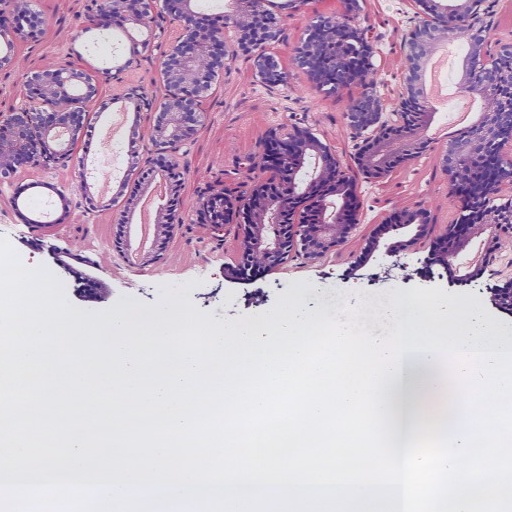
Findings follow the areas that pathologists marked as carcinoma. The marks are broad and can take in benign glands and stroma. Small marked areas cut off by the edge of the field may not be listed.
Prostate biopsy, hematoxylin and eosin, 10×.
Prostatic adenocarcinoma, Gleason pattern 3 in nearly all of the tissue.